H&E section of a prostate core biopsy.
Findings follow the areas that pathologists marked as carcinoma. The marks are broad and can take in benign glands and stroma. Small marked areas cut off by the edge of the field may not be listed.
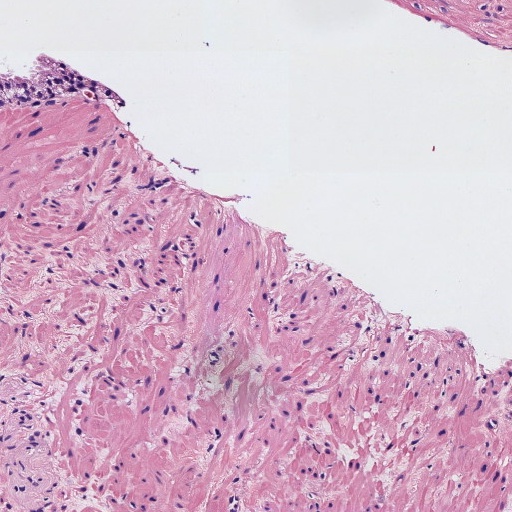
Benign prostatic tissue; no carcinoma.